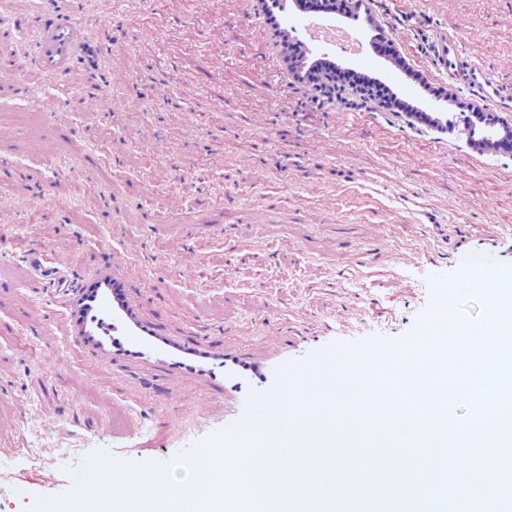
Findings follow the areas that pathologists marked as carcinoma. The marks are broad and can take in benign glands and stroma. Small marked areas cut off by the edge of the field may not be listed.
H&E section of a prostate core biopsy.
No carcinoma. Benign prostate.